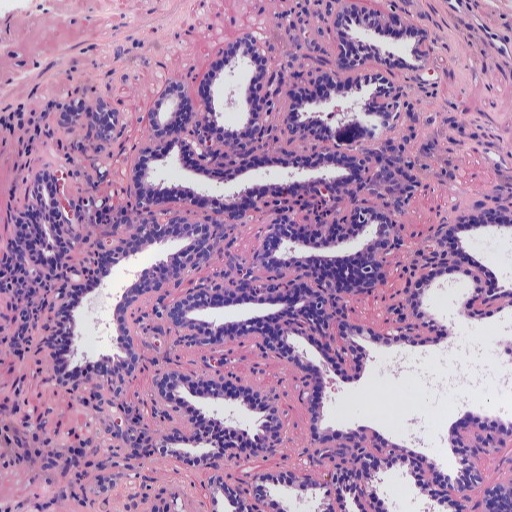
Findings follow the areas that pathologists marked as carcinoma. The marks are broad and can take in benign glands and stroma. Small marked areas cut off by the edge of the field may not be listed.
Prostate biopsy, hematoxylin and eosin, 10×.
No carcinoma. Benign prostate.